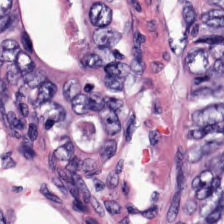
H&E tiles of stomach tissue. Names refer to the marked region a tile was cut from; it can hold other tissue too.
Tissue type: tumor epithelium.